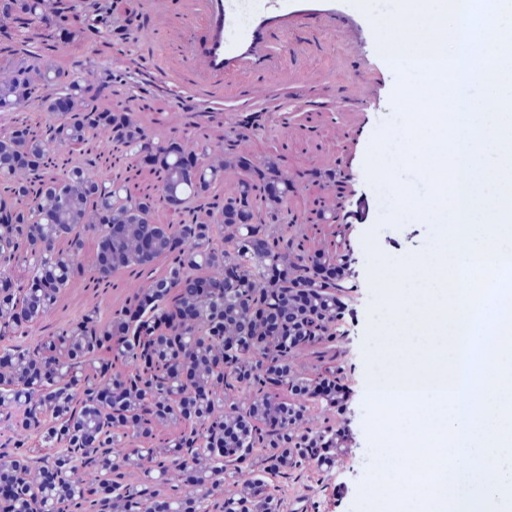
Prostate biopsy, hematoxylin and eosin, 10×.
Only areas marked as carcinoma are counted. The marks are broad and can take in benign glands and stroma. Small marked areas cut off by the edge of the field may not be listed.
Adenocarcinoma of the prostate, Gleason pattern 4 in about 50% and pattern 5 in about 10% of the tissue.